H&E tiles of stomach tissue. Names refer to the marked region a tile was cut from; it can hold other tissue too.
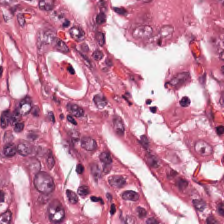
Tumor epithelium.
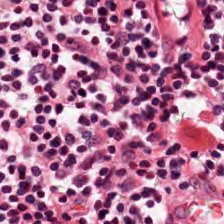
Lymphocyte aggregate.